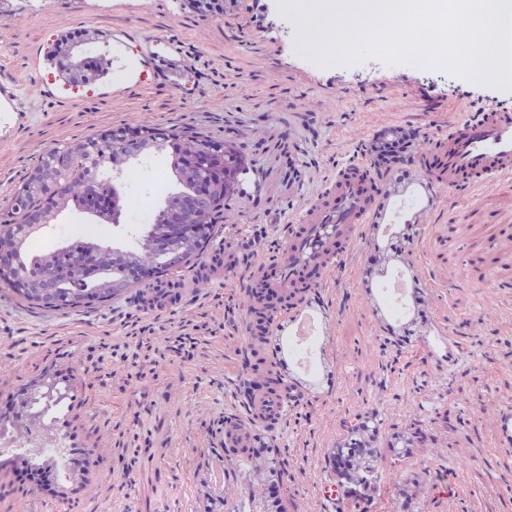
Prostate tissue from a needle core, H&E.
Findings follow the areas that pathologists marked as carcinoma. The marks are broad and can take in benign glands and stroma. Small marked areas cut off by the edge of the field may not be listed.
Adenocarcinoma of the prostate, Gleason pattern 4 in about 20% and pattern 3 in about 5% of the tissue.
There is a cribriform component.